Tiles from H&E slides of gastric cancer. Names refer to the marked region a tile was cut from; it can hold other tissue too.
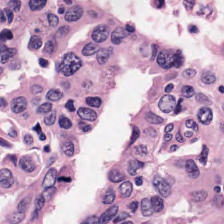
Tissue type: tumor epithelium.
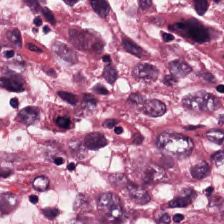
Tissue type: tumor epithelium.